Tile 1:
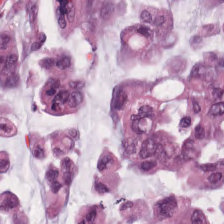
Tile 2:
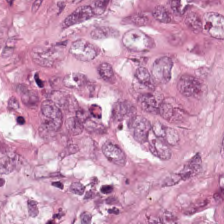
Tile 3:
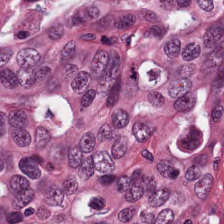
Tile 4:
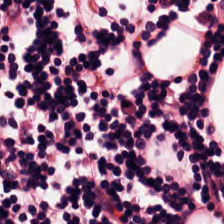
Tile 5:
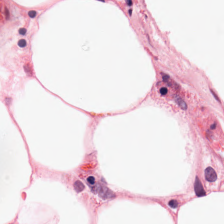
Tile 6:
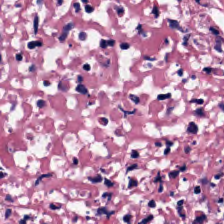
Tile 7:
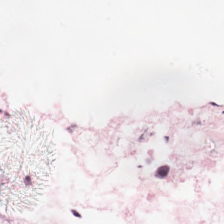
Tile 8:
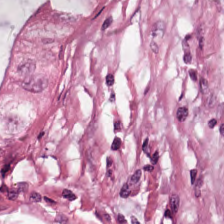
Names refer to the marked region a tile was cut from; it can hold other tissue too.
H&E tiles of stomach tissue.
Tile 1: tumor epithelium.
Tile 2: tumor epithelium.
Tile 3: tumor epithelium.
Tile 4: lymphocyte aggregate.
Tile 5: adipose tissue.
Tile 6: debris.
Tile 7: mucus.
Tile 8: stroma.